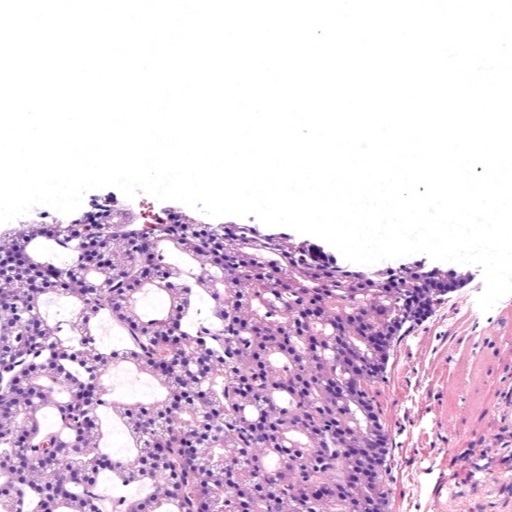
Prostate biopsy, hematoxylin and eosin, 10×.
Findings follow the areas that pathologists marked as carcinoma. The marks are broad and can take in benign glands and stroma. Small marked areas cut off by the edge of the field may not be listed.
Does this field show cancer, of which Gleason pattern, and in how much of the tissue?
Yes: adenocarcinoma of the prostate, Gleason pattern 4.
Pattern 4 in about 75% of the tissue.
There is a cribriform component.